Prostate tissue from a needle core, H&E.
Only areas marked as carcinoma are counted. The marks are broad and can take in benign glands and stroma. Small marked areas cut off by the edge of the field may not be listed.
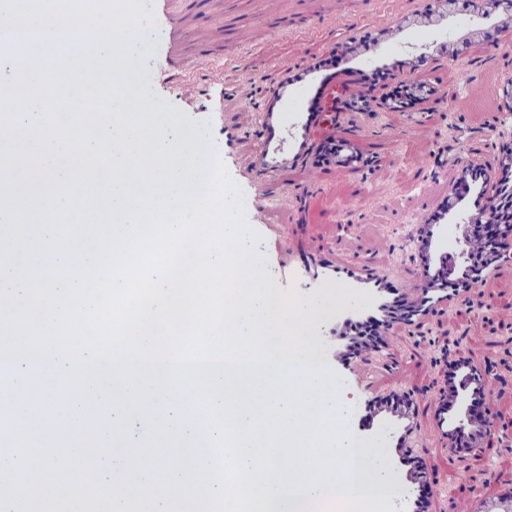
Benign prostatic tissue; no carcinoma.